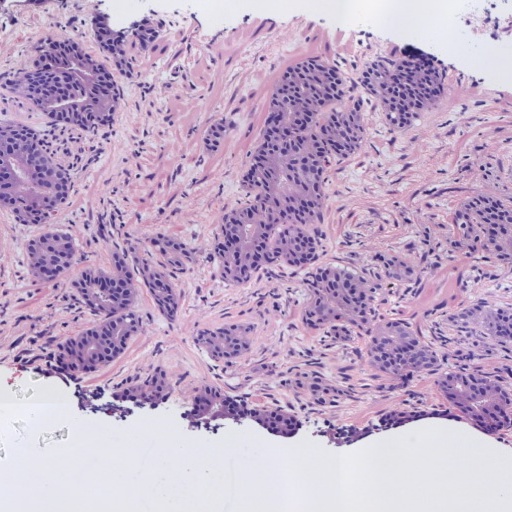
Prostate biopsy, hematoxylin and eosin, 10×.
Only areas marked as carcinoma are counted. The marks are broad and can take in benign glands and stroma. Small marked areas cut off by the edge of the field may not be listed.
Prostatic adenocarcinoma, Gleason pattern 4 in about 65% of the tissue.
No cribriform glands.